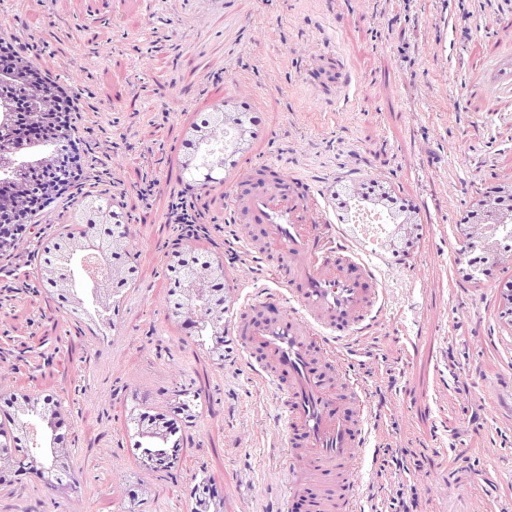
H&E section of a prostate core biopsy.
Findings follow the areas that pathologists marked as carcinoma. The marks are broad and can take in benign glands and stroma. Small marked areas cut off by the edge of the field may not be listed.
Prostatic adenocarcinoma, Gleason pattern 3 in about 40% of the tissue.